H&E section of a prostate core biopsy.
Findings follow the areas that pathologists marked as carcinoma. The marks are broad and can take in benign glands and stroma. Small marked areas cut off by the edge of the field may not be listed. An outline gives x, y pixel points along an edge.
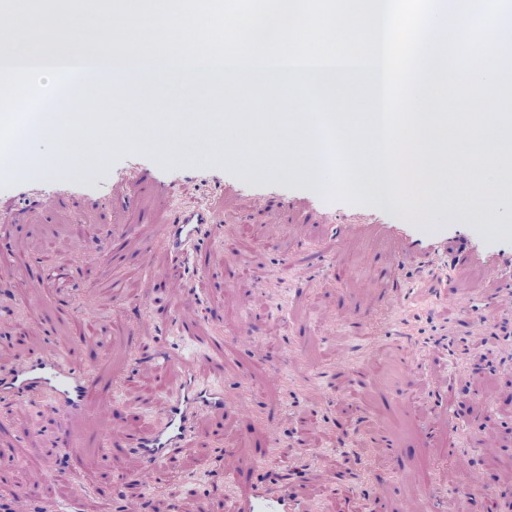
Benign prostatic tissue; no carcinoma.